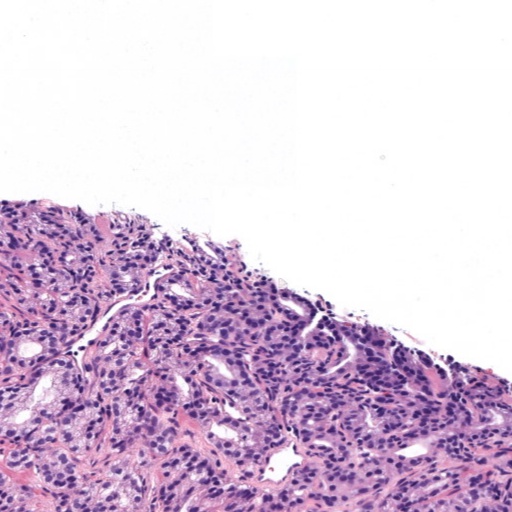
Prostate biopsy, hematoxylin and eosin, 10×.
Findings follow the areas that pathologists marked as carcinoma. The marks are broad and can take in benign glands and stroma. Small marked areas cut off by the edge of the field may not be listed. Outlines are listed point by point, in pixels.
Adenocarcinoma, Gleason pattern 4 in nearly all of the tissue.
No cribriform glands.
Pattern 4:
0,211 0,511 511,511 511,393 190,248